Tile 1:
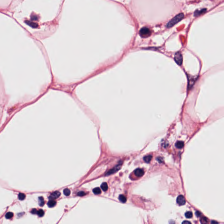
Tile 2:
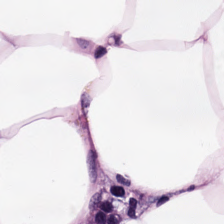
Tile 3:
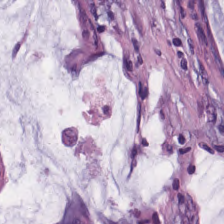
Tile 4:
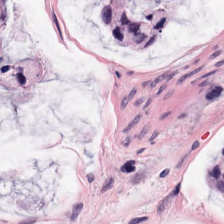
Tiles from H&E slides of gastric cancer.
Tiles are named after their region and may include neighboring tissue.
Tile 1: adipose tissue.
Tile 2: adipose tissue.
Tile 3: mucin.
Tile 4: mucin.